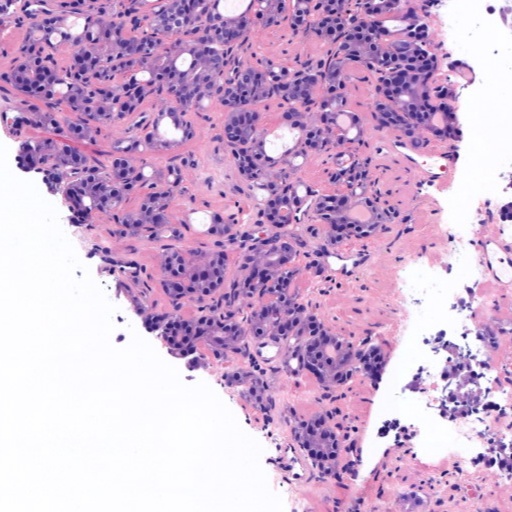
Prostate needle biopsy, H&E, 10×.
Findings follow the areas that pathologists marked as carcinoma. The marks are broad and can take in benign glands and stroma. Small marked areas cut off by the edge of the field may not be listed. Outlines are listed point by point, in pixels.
Adenocarcinoma of the prostate, Gleason pattern 4 in about 70% of the tissue.
Cribriform pattern: absent.
Pattern 4:
0,0 0,85 30,164 158,336 341,483 381,410 387,350 335,316 339,252 383,241 403,132 440,150 460,132 446,0